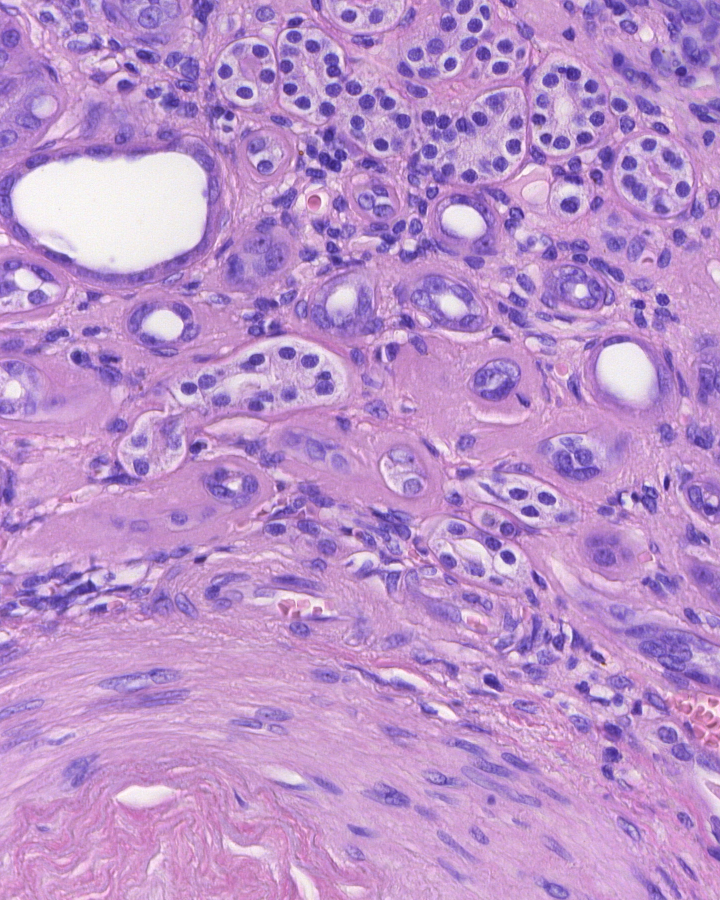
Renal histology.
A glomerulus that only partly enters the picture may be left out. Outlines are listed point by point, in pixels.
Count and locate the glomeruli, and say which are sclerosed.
No glomeruli in this field.